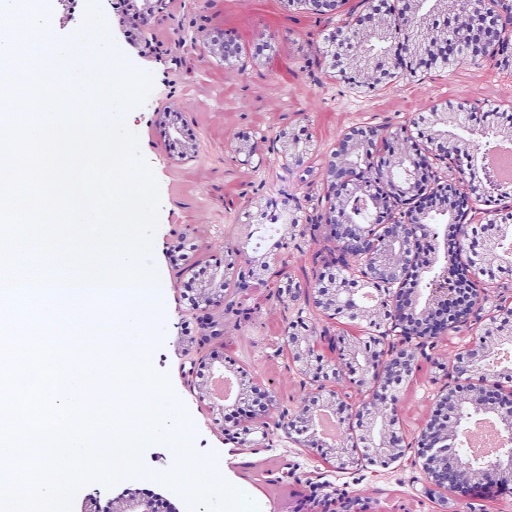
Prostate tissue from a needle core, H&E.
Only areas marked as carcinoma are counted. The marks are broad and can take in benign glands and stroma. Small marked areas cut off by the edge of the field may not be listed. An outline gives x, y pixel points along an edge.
Diagnosis: adenocarcinoma
Gleason pattern 3: nearly all of the tissue
Pattern 3:
104,0 159,66 130,121 164,177 156,364 197,444 266,511 511,511 511,0